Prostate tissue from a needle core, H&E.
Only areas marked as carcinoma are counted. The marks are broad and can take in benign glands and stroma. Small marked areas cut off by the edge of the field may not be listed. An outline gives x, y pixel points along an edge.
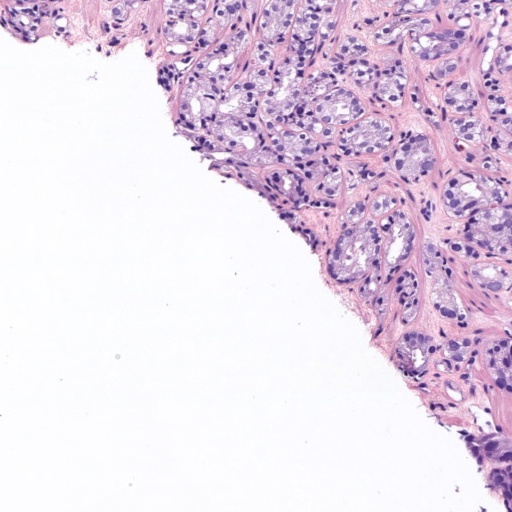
Adenocarcinoma of the prostate, Gleason pattern 4 in about 60% of the tissue.
Pattern 4:
(99, 0) (96, 38) (143, 38) (177, 139) (209, 173) (263, 201) (315, 258) (326, 288) (373, 302) (392, 339) (429, 310) (464, 319) (440, 250) (333, 151) (356, 117) (388, 116) (438, 143) (452, 169) (485, 170) (511, 208) (511, 97) (476, 100) (458, 68) (462, 29) (431, 14) (388, 17) (367, 0)